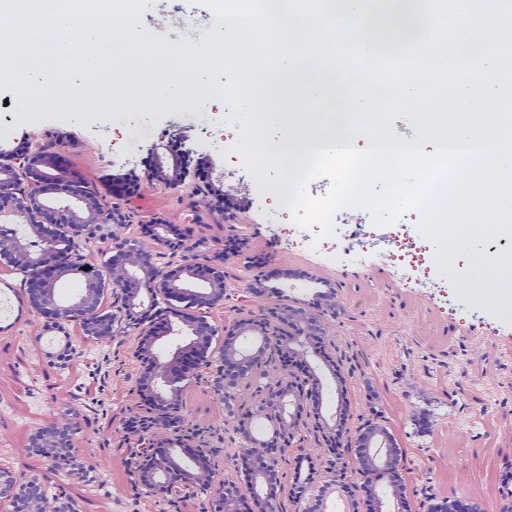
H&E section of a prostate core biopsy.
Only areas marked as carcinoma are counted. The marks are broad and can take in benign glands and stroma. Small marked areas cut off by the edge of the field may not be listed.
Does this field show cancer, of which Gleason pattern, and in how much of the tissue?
Yes: adenocarcinoma, Gleason pattern 3.
Pattern 3 in about 85% of the tissue.